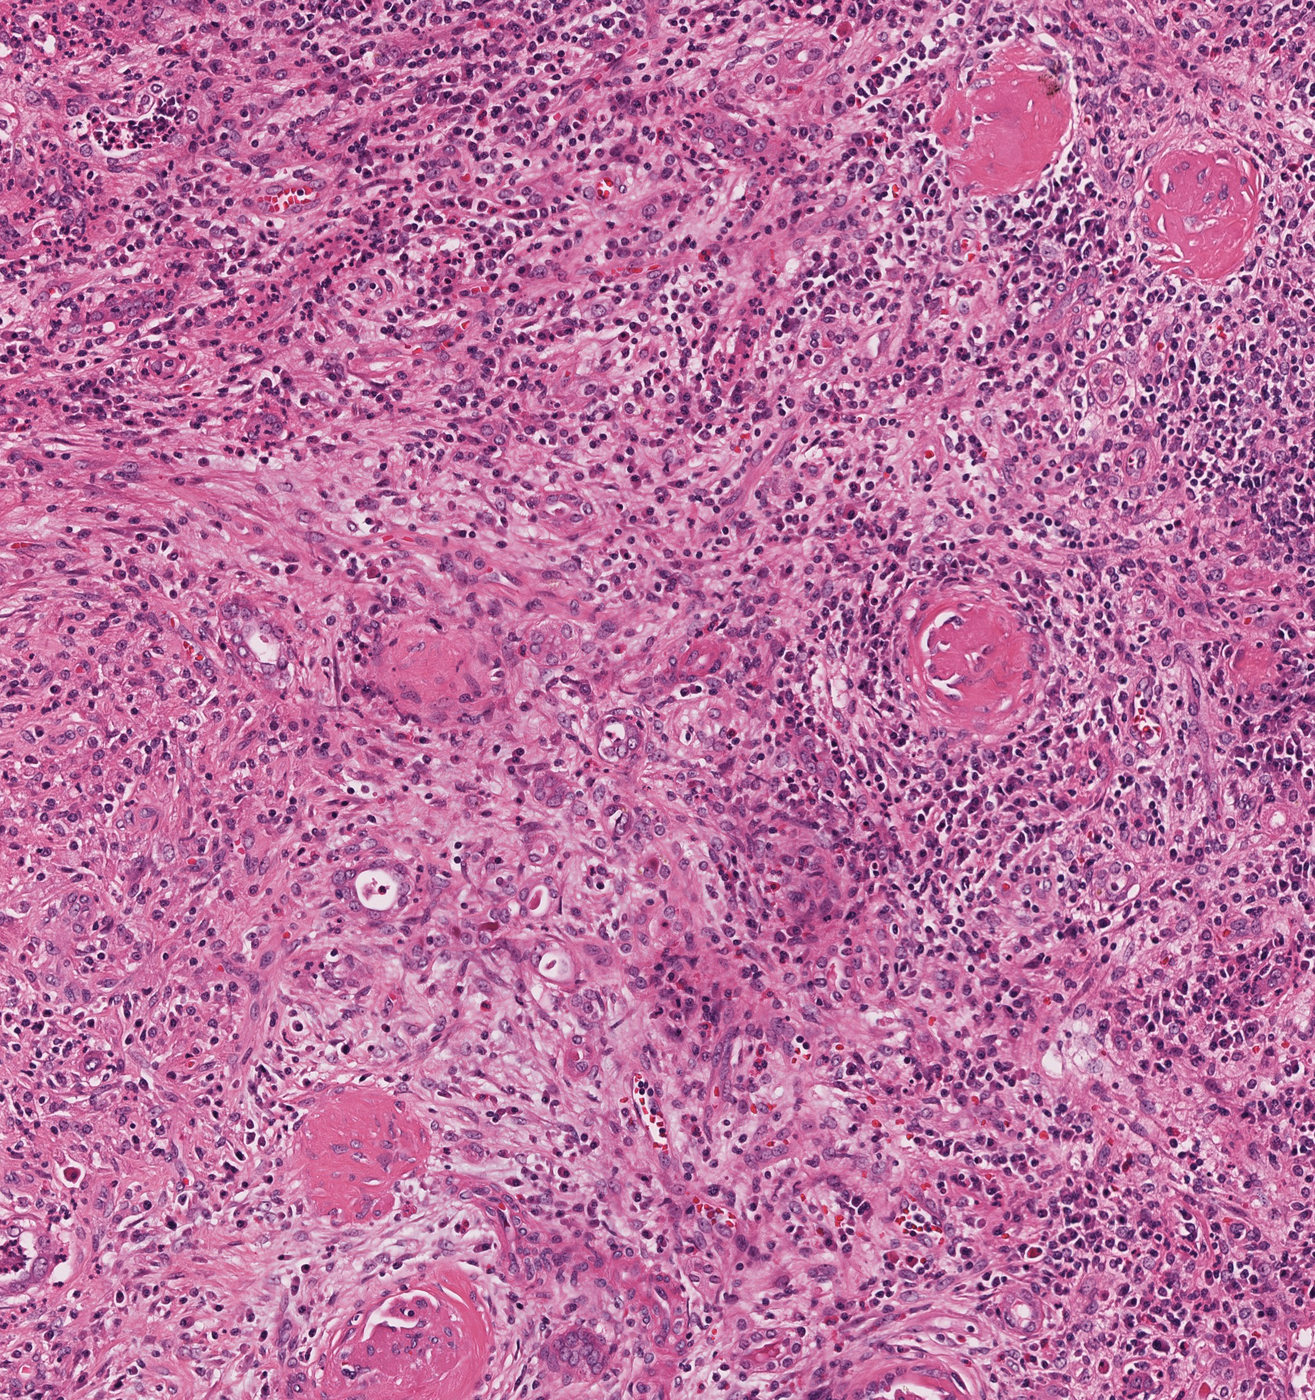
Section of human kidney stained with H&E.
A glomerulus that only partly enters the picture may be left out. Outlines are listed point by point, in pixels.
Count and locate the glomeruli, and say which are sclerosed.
5 glomeruli, all sclerosed.
Sclerosed:
- (286, 1097) (273, 1142) (280, 1192) (326, 1215) (377, 1212) (432, 1143) (402, 1102) (357, 1081) (328, 1081)
- (504, 1295) (434, 1246) (357, 1288) (320, 1367) (335, 1398) (492, 1399) (504, 1385) (cut by the edge)
- (971, 584) (923, 601) (896, 650) (904, 694) (941, 731) (991, 736) (1028, 698) (1029, 647) (998, 607)
- (1017, 35) (963, 61) (930, 109) (934, 166) (986, 191) (1042, 168) (1058, 112) (1059, 54)
- (1146, 173) (1135, 225) (1168, 263) (1217, 279) (1263, 262) (1274, 210) (1252, 166) (1191, 146)